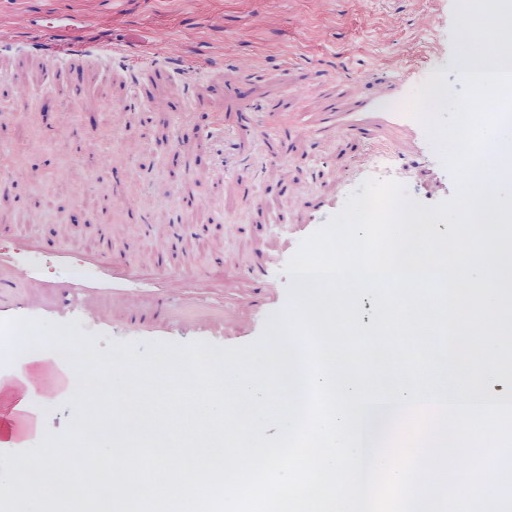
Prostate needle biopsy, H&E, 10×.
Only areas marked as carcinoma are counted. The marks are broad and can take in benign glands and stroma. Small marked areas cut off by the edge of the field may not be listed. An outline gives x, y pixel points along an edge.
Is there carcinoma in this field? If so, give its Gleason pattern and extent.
Benign prostatic tissue; no carcinoma.